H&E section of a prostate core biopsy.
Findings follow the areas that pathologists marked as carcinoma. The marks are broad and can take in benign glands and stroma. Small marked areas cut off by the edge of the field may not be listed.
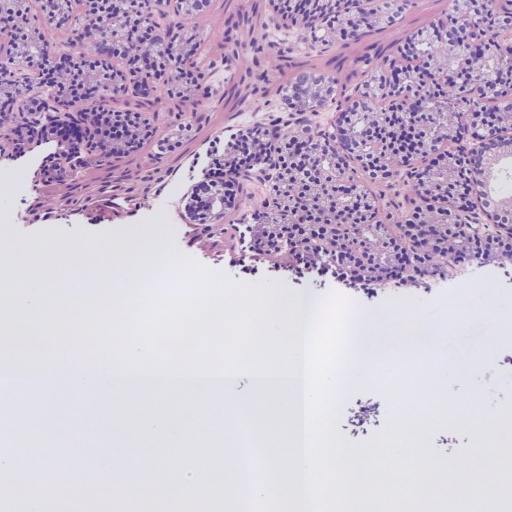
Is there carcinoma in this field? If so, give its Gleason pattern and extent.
Yes: prostatic adenocarcinoma, Gleason pattern 4.
Pattern 4 in nearly all of the tissue.
Cribriform pattern: absent.